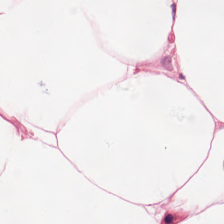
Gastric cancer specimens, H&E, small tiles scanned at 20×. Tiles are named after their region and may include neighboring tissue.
Adipose tissue.
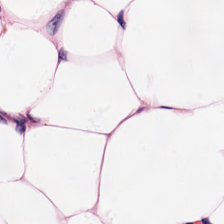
Adipose tissue.
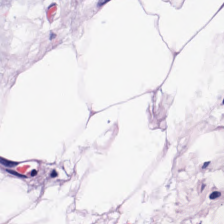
Adipose tissue.
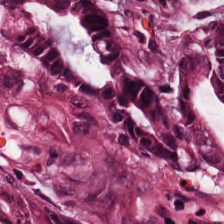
Tumor epithelium.